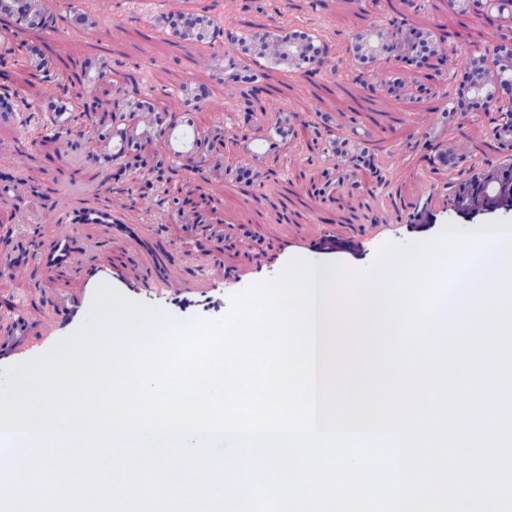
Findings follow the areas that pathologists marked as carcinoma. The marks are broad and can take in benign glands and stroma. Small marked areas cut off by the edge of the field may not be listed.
Prostate tissue from a needle core, H&E.
Adenocarcinoma, Gleason pattern 4 in nearly all of the tissue.
No cribriform glands.